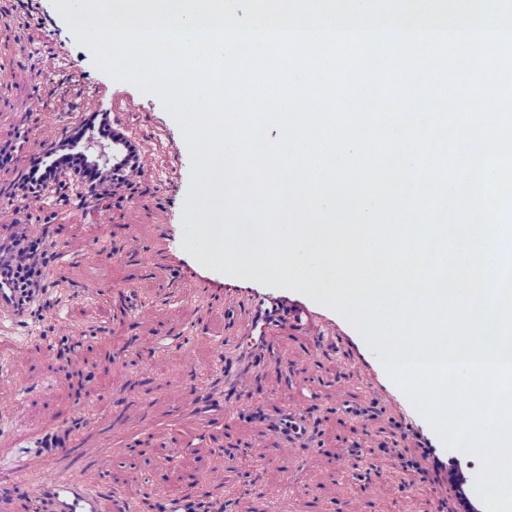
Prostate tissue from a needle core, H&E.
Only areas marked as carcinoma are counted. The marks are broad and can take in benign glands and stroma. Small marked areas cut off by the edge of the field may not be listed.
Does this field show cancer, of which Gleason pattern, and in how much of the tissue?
No carcinoma. Benign prostate.